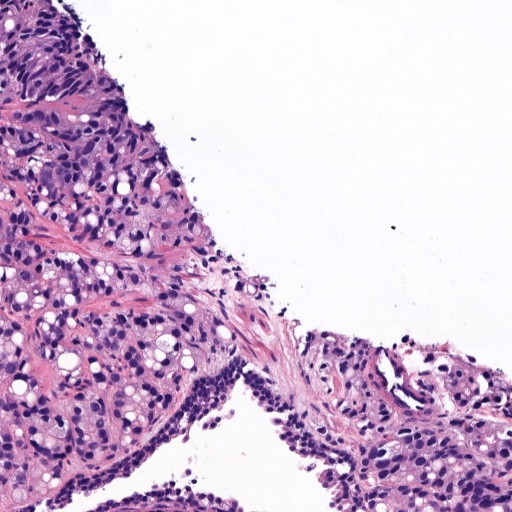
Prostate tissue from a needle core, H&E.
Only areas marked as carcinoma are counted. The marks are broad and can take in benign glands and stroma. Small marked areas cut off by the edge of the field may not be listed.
Adenocarcinoma of the prostate, Gleason pattern 5 in about 5% of the tissue.